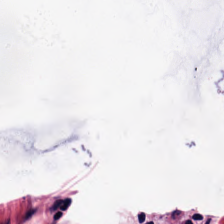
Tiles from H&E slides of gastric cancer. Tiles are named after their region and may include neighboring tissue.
Mucin.
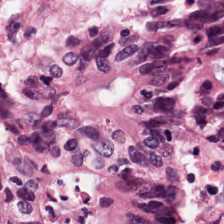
Tumor epithelium.
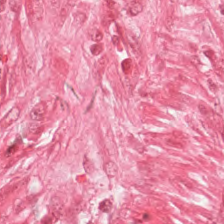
Smooth muscle.
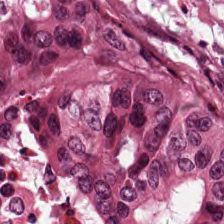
Tumor epithelium.